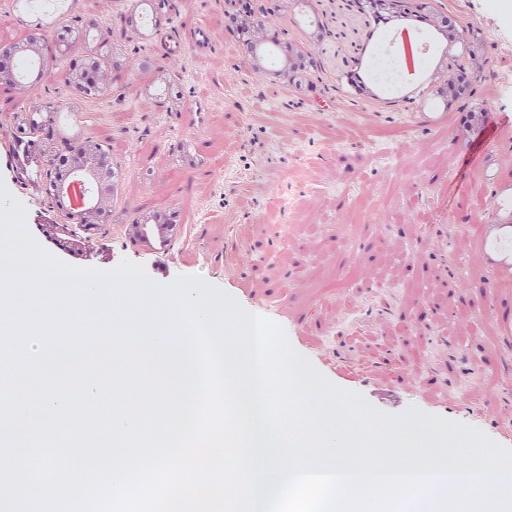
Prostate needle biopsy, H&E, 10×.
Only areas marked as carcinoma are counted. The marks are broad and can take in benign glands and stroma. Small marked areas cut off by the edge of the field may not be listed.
Adenocarcinoma of the prostate, Gleason pattern 4 in about 40% of the tissue.
No cribriform glands.